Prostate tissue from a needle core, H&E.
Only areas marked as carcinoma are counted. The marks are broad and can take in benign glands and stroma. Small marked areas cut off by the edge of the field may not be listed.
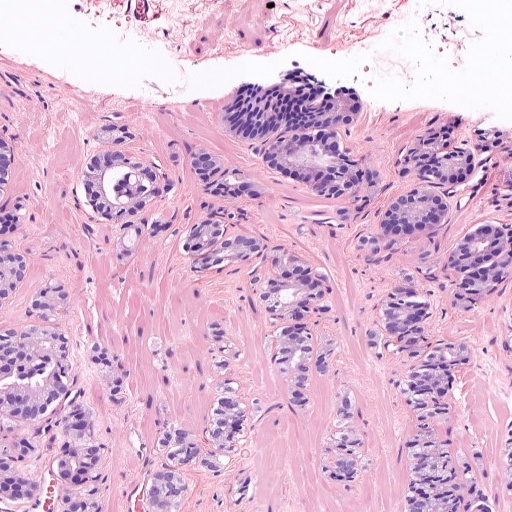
Adenocarcinoma, Gleason pattern 4 in about 30% of the tissue.
Cribriform pattern: absent.